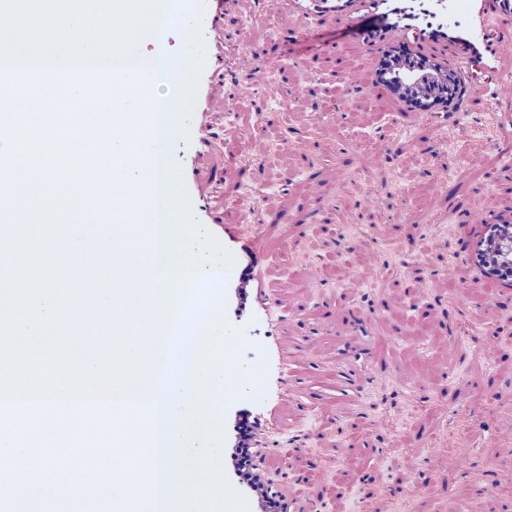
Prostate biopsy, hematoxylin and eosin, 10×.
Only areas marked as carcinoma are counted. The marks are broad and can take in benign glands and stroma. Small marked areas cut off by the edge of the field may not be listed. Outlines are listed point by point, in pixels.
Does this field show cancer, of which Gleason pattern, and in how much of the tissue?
No carcinoma. Benign prostate.